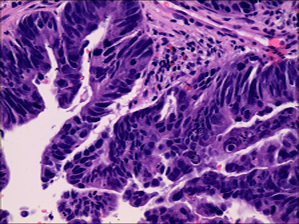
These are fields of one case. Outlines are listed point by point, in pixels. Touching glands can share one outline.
Endoscopic biopsy of the large bowel, hematoxylin and eosin.
Tumor epithelium in the picture above:
6,31 0,135 43,109 32,80 39,83 50,67 46,47 58,63 59,104 67,107 80,86 84,37 99,25 107,29 90,52 90,101 42,154 42,186 63,170 73,186 57,203 68,223 100,223 117,192 134,206 157,197 138,223 230,223 220,215 236,196 274,223 298,223 298,56 259,49 214,59 67,160 107,106 146,73 146,17 137,0 68,0 61,12 36,12
0,150 0,190 1,190 6,185 8,181 8,168 5,163 3,152
198,0 200,4 210,9 222,8 228,11 232,8 246,13 254,11 254,4 257,1 267,8 279,9 281,6 281,0
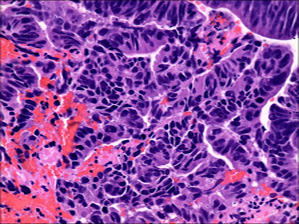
Tumor epithelium in the picture above:
0,0 0,37 24,56 0,63 0,135 22,131 19,161 34,144 60,150 28,130 48,89 93,119 57,166 117,150 94,178 57,180 75,223 298,223 298,67 288,45 252,34 298,36 298,0; excluding 289,76 292,83 288,84 285,88 284,92 287,95 286,96 279,96 278,97 279,103 283,106 281,107 276,104 272,104 270,106 270,112 269,113 270,127 266,132 264,129 264,127 259,121 260,110 265,103 272,96 278,92 284,81
0,177 0,189 4,191 11,190 15,194 19,192 23,192 24,193 28,193 29,192 29,189 26,186 20,184 13,179 7,179 4,177
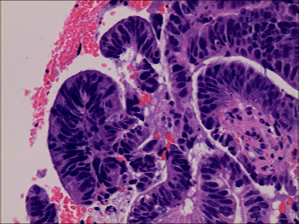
Tumor epithelium in the picture above:
33,185 26,198 27,212 31,223 57,223 56,211 45,191 41,187
59,89 48,147 72,203 135,184 127,223 158,223 196,186 205,223 269,223 273,209 277,223 298,223 290,174 256,173 222,118 241,103 298,133 298,99 230,59 298,90 298,0 151,0 148,21 122,19 100,40 106,57 134,50 128,80 80,71; excluding 195,71 198,72 197,89 198,90 198,107 200,112 200,115 198,117 195,115 191,104 191,76
Diagnosis: adenocarcinoma.